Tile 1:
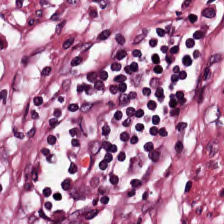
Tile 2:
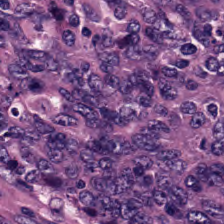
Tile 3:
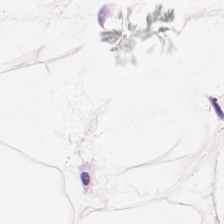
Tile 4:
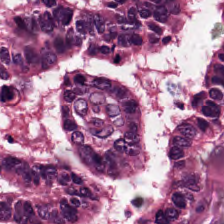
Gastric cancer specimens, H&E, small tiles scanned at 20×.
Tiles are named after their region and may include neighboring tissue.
Tile 1: lymphocyte aggregate.
Tile 2: tumor epithelium.
Tile 3: adipose tissue.
Tile 4: tumor epithelium.